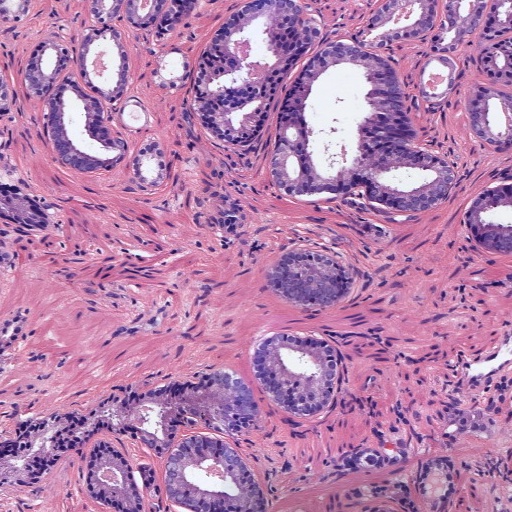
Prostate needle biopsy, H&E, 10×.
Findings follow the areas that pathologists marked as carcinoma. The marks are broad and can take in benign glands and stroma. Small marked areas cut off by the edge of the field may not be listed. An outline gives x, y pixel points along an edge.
Adenocarcinoma of the prostate, Gleason pattern 3 in about 20% of the tissue.
Pattern 3:
(0, 0) (0, 158) (32, 148) (80, 184) (175, 205) (183, 86) (235, 0)
(329, 0) (338, 23) (394, 62) (454, 154) (460, 221) (472, 245) (511, 261) (511, 220) (496, 218) (511, 210) (511, 0)